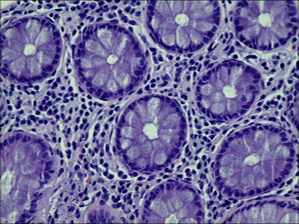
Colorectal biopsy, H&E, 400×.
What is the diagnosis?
Bland colorectal crypts without dysplasia.